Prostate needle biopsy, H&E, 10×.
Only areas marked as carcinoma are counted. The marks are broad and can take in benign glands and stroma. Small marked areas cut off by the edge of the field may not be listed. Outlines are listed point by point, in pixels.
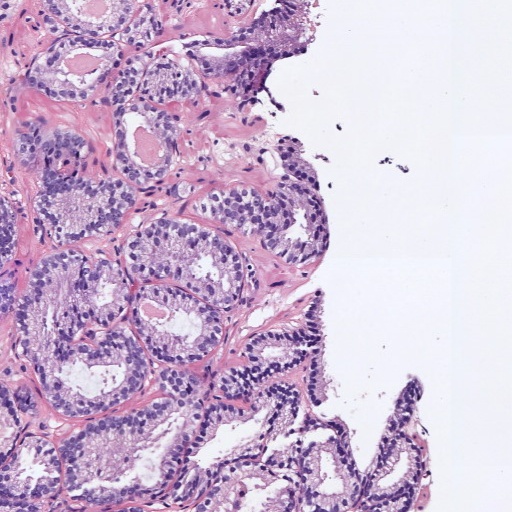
Prostatic adenocarcinoma, Gleason pattern 3 in nearly all of the tissue.
Pattern 3:
(0, 0) (0, 511) (431, 511) (424, 380) (368, 458) (330, 410) (332, 159) (271, 129) (322, 0)